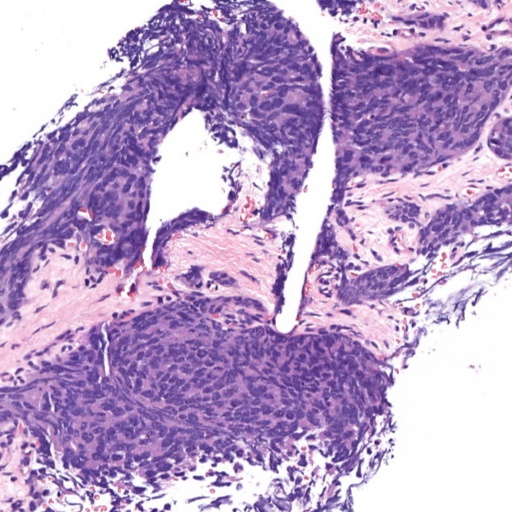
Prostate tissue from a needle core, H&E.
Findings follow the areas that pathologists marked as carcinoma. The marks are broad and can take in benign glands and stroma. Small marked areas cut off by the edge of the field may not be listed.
Diagnosis: adenocarcinoma of the prostate
Gleason pattern 5: about 55% of the tissue